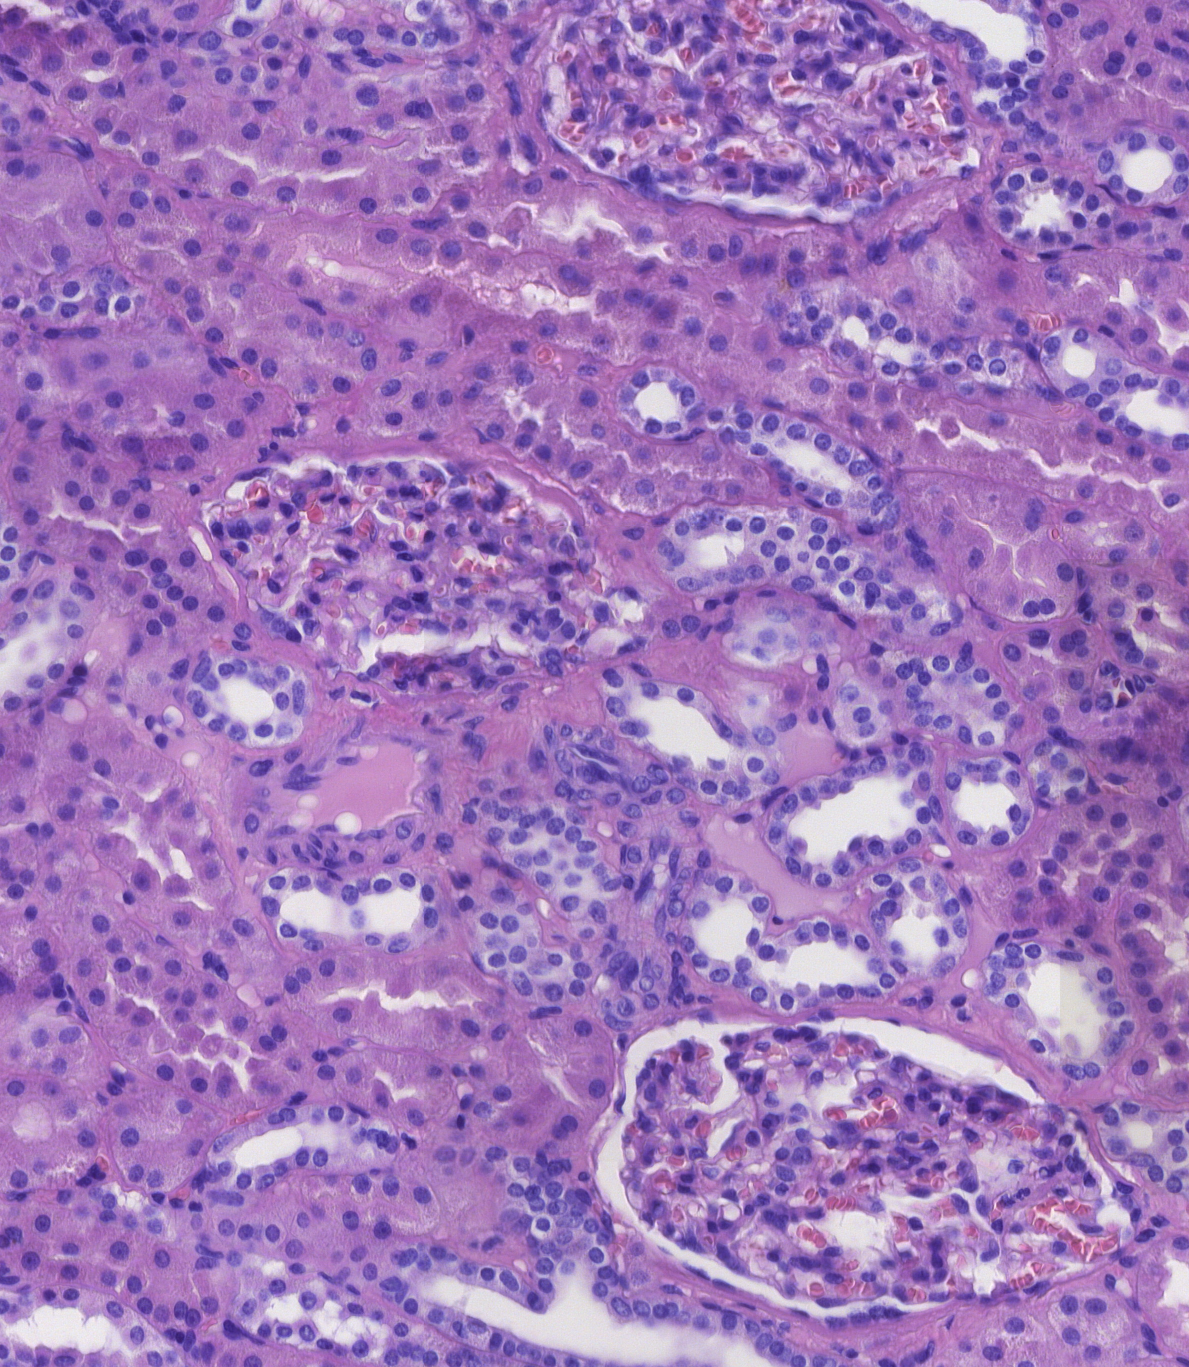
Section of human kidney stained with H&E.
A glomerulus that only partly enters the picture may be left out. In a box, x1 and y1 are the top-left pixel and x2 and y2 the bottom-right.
3 glomeruli, none sclerosed.
Normal:
- x1=212 y1=440 x2=627 y2=697
- x1=550 y1=0 x2=992 y2=227 (cut by the edge)
- x1=595 y1=997 x2=1142 y2=1322